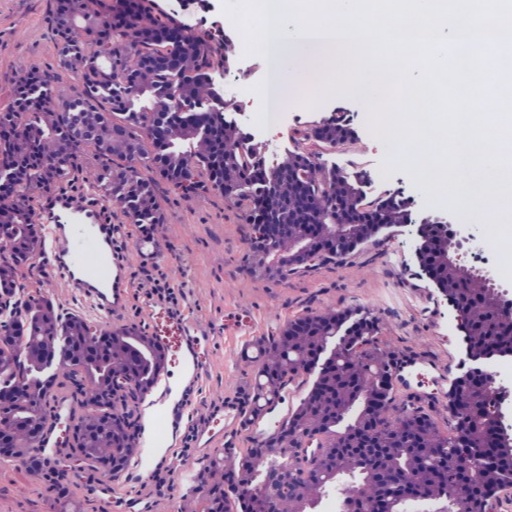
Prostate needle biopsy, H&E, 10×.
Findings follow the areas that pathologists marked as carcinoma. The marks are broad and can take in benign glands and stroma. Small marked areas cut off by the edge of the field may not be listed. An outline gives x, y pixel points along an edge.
Adenocarcinoma of the prostate, Gleason pattern 4 in about 75% of the tissue.
Cribriform pattern: absent.
Pattern 4:
43,0 65,78 22,64 0,111 0,458 47,484 40,511 508,502 498,380 467,367 448,385 426,349 372,346 369,313 284,314 247,334 238,389 185,431 205,357 173,190 235,197 262,289 375,242 405,197 357,204 326,162 295,154 263,177 213,111 224,39 159,1